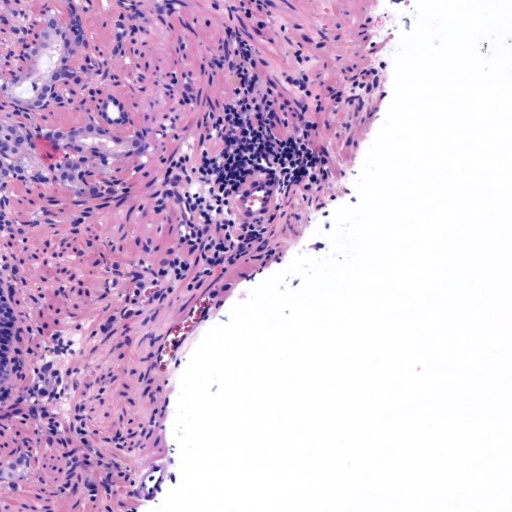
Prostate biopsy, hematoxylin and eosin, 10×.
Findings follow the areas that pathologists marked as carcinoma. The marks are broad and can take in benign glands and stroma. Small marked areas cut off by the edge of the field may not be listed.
Diagnosis: adenocarcinoma
Gleason pattern 4: about 10% of the tissue